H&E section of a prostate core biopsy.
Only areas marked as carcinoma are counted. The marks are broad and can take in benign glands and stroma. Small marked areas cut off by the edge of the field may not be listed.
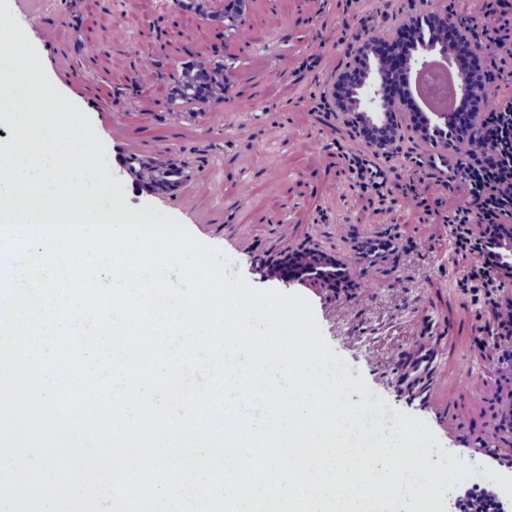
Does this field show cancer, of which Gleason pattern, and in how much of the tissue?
Yes: prostatic adenocarcinoma, Gleason pattern 5.
Pattern 5 in under 5% of the tissue.